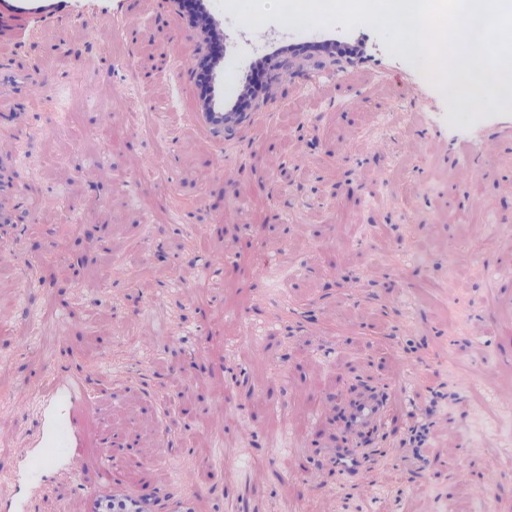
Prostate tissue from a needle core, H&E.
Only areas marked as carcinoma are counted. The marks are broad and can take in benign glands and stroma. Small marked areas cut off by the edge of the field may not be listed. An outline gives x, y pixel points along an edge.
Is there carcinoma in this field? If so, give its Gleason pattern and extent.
No carcinoma. Benign prostate.